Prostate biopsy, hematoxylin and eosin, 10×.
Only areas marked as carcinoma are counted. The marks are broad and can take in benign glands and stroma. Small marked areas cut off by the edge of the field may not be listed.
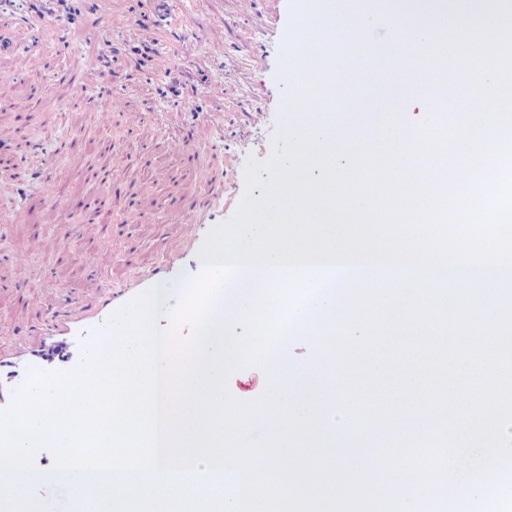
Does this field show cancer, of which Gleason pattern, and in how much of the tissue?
Yes: adenocarcinoma, Gleason pattern 5.
Pattern 5 in about 15% of the tissue.